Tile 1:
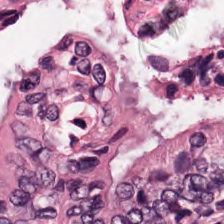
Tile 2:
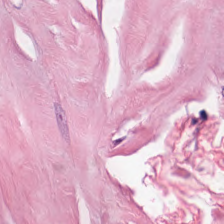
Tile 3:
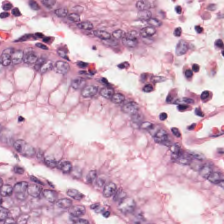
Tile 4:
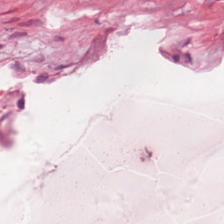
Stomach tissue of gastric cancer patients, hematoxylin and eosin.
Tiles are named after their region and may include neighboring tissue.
Tile 1: tumor epithelium.
Tile 2: smooth muscle.
Tile 3: normal gastric mucosa.
Tile 4: mucin.